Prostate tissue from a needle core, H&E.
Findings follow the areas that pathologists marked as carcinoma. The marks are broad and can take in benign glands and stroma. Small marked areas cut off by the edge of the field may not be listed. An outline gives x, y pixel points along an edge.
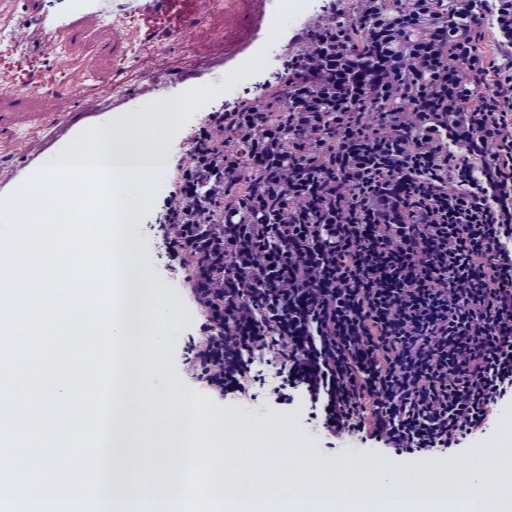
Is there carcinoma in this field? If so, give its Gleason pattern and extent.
Yes: adenocarcinoma, Gleason pattern 5.
Pattern 5 in about 80% of the tissue.
Pattern 5:
328,0 187,129 162,265 196,313 180,359 223,402 305,396 324,448 444,454 511,399 511,0